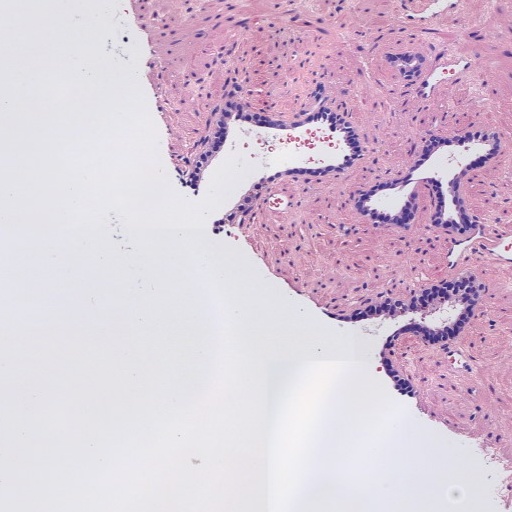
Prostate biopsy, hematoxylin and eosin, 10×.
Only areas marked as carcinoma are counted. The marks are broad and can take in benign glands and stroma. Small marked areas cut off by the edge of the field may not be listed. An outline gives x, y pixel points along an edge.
Benign prostatic tissue; no carcinoma.